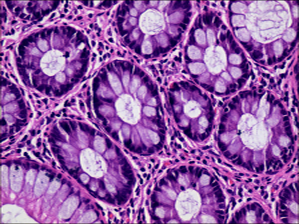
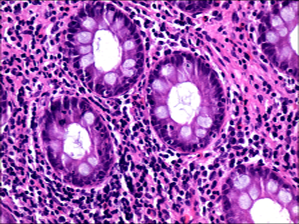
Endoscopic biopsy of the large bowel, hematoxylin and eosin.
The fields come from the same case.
Impression: low-grade intraepithelial neoplasia.